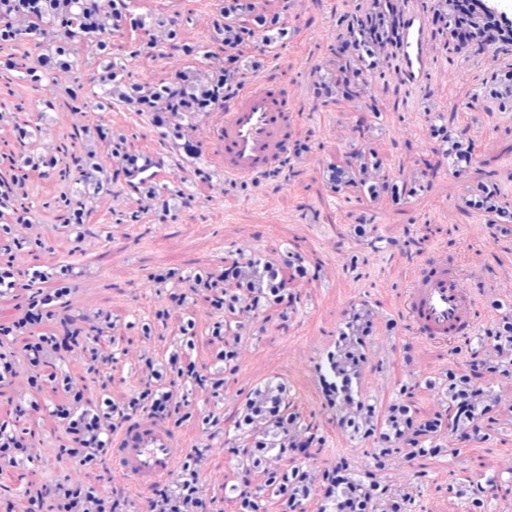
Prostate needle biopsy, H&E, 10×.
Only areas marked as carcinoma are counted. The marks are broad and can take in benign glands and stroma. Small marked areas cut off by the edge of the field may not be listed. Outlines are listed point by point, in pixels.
Prostatic adenocarcinoma, Gleason pattern 5 in under 5% of the tissue.
Pattern 5:
37,49 33,54 35,63 44,68 57,71 62,76 66,85 64,89 68,100 70,102 75,102 78,99 78,90 73,77 80,73 81,66 78,72 75,66 77,54 71,48 56,42 51,42 47,46
295,300 295,290 284,288 285,280 279,266 262,258 253,258 246,263 231,260 223,270 210,273 190,269 177,272 168,267 158,272 146,273 144,277 145,283 149,286 175,282 187,285 195,293 207,291 211,296 216,291 227,304 227,311 237,316 246,312 265,315 277,306 284,306